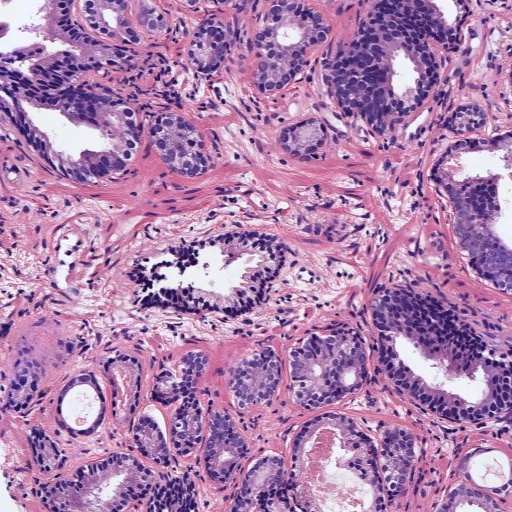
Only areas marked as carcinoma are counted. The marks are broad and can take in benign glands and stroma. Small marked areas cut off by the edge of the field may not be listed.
H&E section of a prostate core biopsy.
Adenocarcinoma of the prostate, Gleason pattern 3 in under 5% of the tissue.